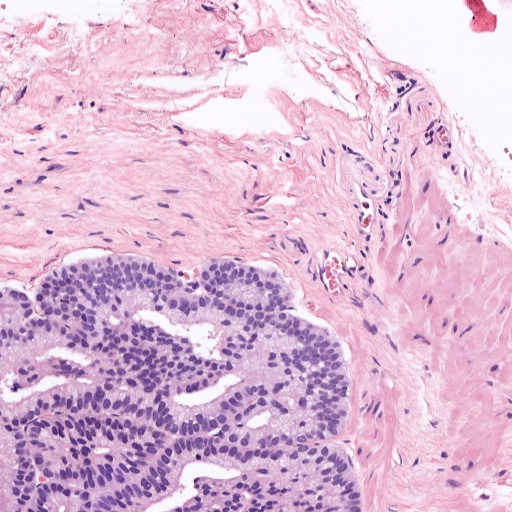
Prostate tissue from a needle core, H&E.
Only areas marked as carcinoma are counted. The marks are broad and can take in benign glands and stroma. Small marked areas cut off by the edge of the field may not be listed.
Adenocarcinoma, Gleason pattern 4 in about 35% of the tissue.
Cribriform glands are present.